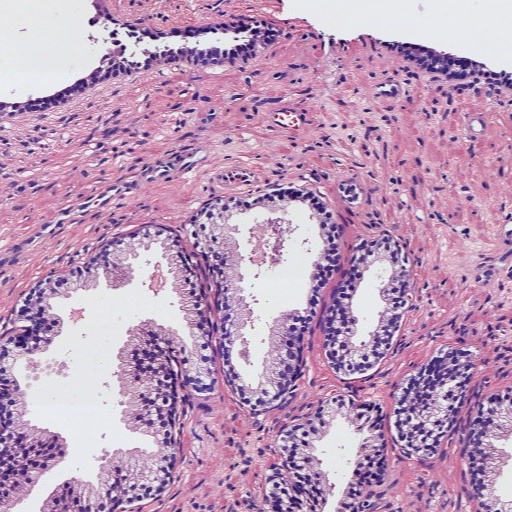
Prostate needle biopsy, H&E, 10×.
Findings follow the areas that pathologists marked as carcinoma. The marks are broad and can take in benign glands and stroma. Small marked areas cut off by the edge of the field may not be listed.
No carcinoma. Benign prostate.